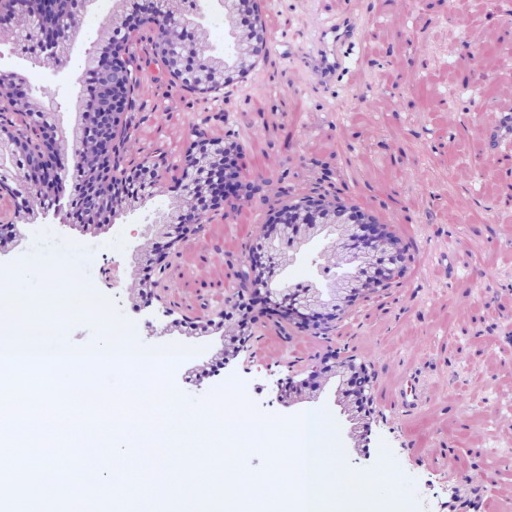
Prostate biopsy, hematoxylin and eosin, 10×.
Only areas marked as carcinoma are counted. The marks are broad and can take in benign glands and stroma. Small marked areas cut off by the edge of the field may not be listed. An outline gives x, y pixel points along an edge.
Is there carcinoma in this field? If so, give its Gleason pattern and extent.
No carcinoma. Benign prostate.